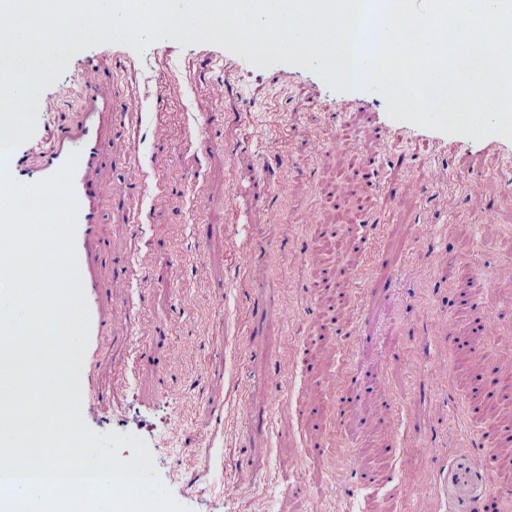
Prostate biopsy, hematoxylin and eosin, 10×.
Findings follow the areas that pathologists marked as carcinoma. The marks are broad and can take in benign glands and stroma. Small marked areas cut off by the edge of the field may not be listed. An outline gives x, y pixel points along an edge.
No carcinoma. Benign prostate.